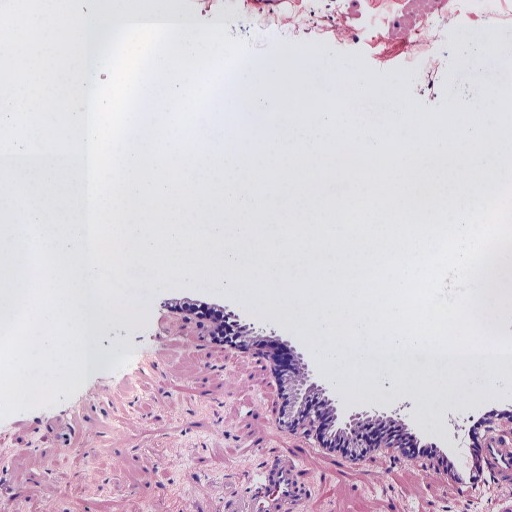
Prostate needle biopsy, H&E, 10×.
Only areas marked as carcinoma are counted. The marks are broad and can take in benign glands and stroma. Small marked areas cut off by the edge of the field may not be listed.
Benign prostatic tissue; no carcinoma.